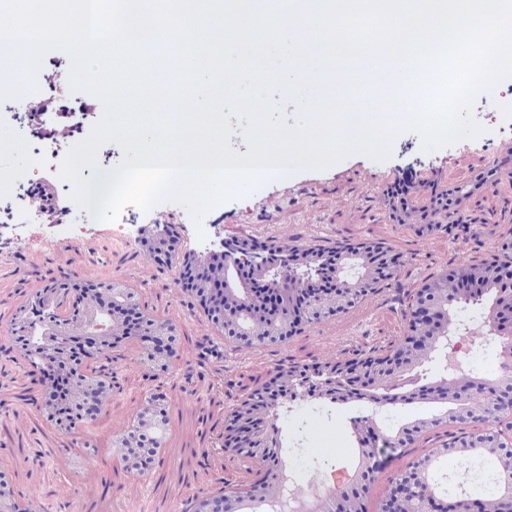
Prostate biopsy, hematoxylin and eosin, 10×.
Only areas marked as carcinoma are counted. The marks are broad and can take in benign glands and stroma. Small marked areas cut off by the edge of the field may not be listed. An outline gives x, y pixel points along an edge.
Diagnosis: adenocarcinoma
Gleason pattern 4: about 85% of the tissue
Cribriform glands are present.
Pattern 4:
(511, 147) (453, 183) (389, 176) (363, 242) (230, 227) (184, 254) (163, 220) (127, 237) (129, 281) (15, 297) (35, 407) (0, 409) (0, 511) (511, 511)